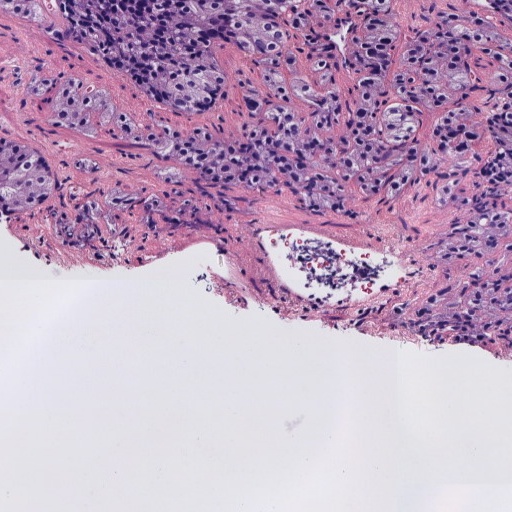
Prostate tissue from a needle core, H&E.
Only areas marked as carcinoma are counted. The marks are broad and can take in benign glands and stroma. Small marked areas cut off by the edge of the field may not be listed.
Prostatic adenocarcinoma, Gleason pattern 5 in about 85% of the tissue.